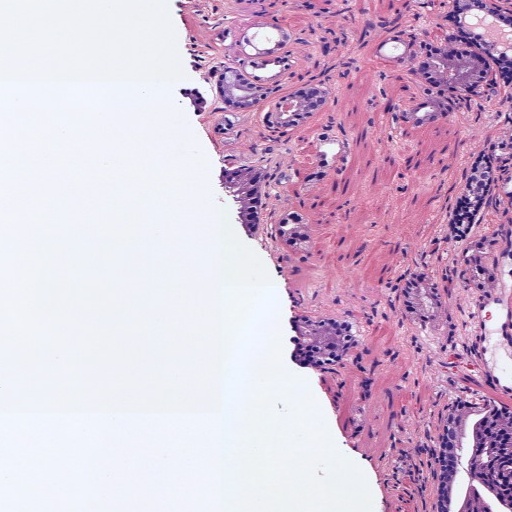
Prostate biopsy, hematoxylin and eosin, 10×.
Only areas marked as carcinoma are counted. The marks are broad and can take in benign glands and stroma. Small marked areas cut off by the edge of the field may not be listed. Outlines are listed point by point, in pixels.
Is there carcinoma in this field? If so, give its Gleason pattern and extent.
Yes: adenocarcinoma of the prostate, Gleason pattern 4.
Pattern 4 in about 5% of the tissue.
Pattern 4:
494,396 479,396 453,414 435,470 435,511 511,511 511,412